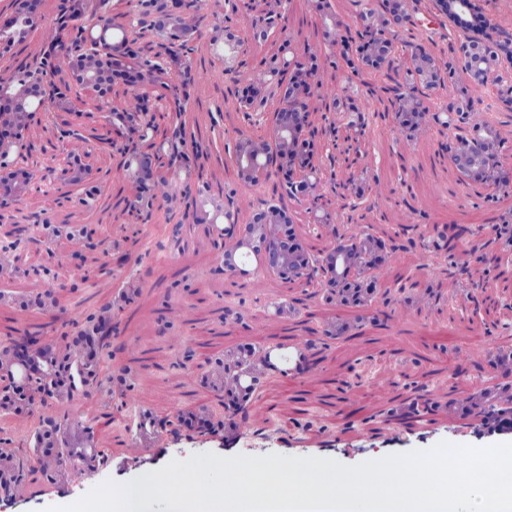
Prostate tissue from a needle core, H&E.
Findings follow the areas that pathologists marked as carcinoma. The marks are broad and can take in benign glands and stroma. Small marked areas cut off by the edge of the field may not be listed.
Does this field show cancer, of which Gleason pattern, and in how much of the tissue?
Yes: adenocarcinoma of the prostate, Gleason pattern 4.
Pattern 4 in nearly all of the tissue.
Cribriform pattern: absent.